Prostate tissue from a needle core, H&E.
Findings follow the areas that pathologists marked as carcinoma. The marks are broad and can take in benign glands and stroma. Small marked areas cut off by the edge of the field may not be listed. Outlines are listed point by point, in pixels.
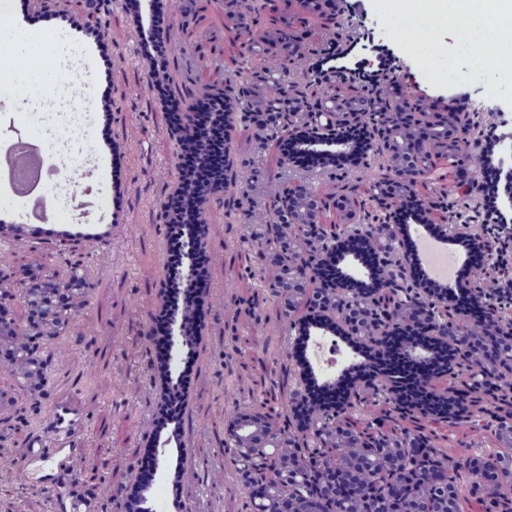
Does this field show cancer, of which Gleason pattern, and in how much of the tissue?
Yes: prostatic adenocarcinoma, Gleason pattern 4.
Pattern 4 in about 10% of the tissue.
Pattern 4:
(0, 268) (0, 379) (25, 401) (46, 403) (62, 390) (98, 308) (98, 281) (79, 268)
(231, 416) (229, 455) (242, 511) (350, 511) (349, 484) (366, 467) (366, 448) (350, 419) (296, 423) (261, 406)